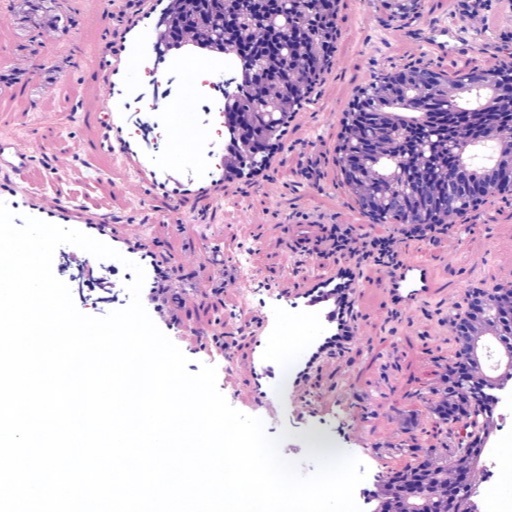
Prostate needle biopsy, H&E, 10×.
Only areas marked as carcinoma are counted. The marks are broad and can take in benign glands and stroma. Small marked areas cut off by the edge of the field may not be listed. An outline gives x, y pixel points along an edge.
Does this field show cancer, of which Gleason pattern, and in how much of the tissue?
Yes: adenocarcinoma of the prostate, Gleason patterns 5 and 4.
Pattern 5 in about 10% and pattern 4 in about 10% of the tissue.
Pattern 5:
511,62 467,77 409,65 363,86 338,131 335,172 367,217 437,223 511,196
Pattern 4:
170,0 161,29 171,44 217,47 241,59 244,78 227,112 231,143 248,160 265,158 322,78 343,0